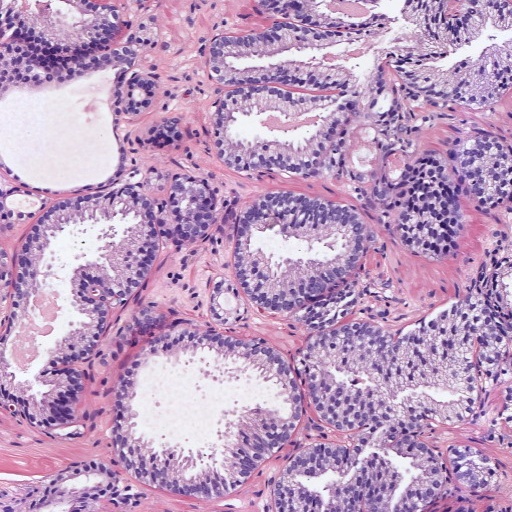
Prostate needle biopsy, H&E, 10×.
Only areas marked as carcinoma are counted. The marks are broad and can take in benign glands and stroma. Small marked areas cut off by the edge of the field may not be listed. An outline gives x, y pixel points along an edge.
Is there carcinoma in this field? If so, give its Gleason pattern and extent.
Yes: adenocarcinoma of the prostate, Gleason pattern 3.
Pattern 3 in about 75% of the tissue.
Pattern 3:
0,0 0,104 88,82 114,145 68,186 0,152 0,465 215,511 284,447 283,321 511,247 511,0